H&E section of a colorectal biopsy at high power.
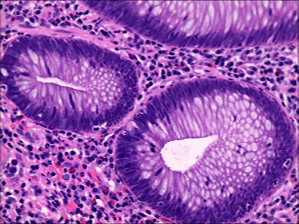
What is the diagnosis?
Low-grade dysplasia (intraepithelial neoplasia).